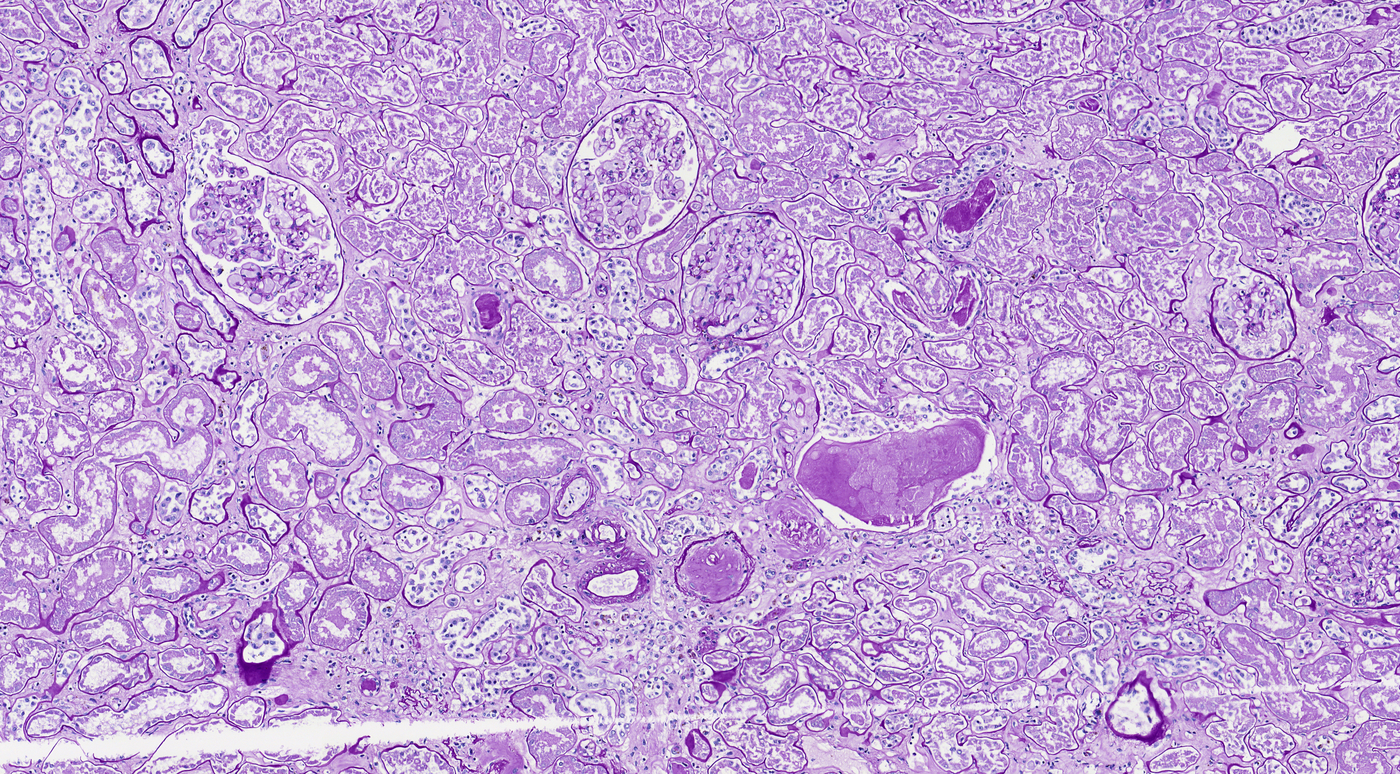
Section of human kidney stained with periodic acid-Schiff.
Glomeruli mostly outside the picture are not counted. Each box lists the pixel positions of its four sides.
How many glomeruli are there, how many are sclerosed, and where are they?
7 glomeruli: 6 normal and 1 sclerosed.
Normal:
- left=174, top=118, right=345, bottom=328
- left=565, top=100, right=698, bottom=248
- left=674, top=215, right=811, bottom=340
- left=1211, top=266, right=1301, bottom=361
- left=1295, top=499, right=1399, bottom=613 (cut by the edge)
- left=1361, top=148, right=1399, bottom=272 (cut by the edge)
Sclerosed:
- left=667, top=531, right=753, bottom=604